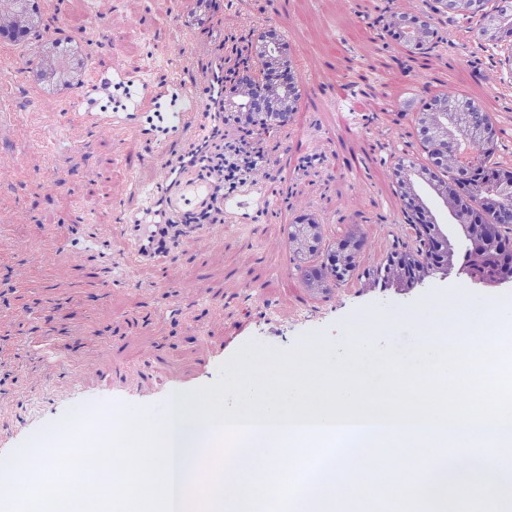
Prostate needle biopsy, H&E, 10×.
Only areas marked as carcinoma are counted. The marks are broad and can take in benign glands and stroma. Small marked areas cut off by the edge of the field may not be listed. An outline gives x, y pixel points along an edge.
Adenocarcinoma of the prostate, Gleason pattern 3 in about 45% of the tissue.
Pattern 3:
0,0 0,47 41,104 63,110 79,132 124,132 152,140 128,192 123,218 128,253 135,261 173,265 192,242 239,223 258,230 275,227 286,237 289,277 298,295 310,303 343,294 362,276 375,250 369,223 352,219 337,237 318,211 284,202 282,194 291,179 275,153 264,149 274,131 303,110 304,91 291,66 291,42 283,28 261,25 255,32 228,36 224,32 231,14 228,1 193,0 209,56 206,95 192,98 161,82 139,79 117,65 92,63 52,13 34,7 30,0
363,0 358,39 399,48 418,67 390,93 415,149 392,154 387,181 418,225 422,255 392,253 383,277 397,290 511,278 511,0